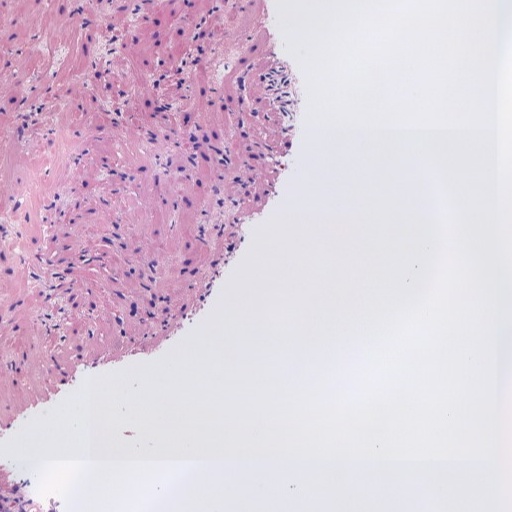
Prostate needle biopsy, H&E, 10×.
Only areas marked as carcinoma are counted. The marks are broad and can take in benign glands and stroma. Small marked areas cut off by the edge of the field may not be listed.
No carcinoma. Benign prostate.